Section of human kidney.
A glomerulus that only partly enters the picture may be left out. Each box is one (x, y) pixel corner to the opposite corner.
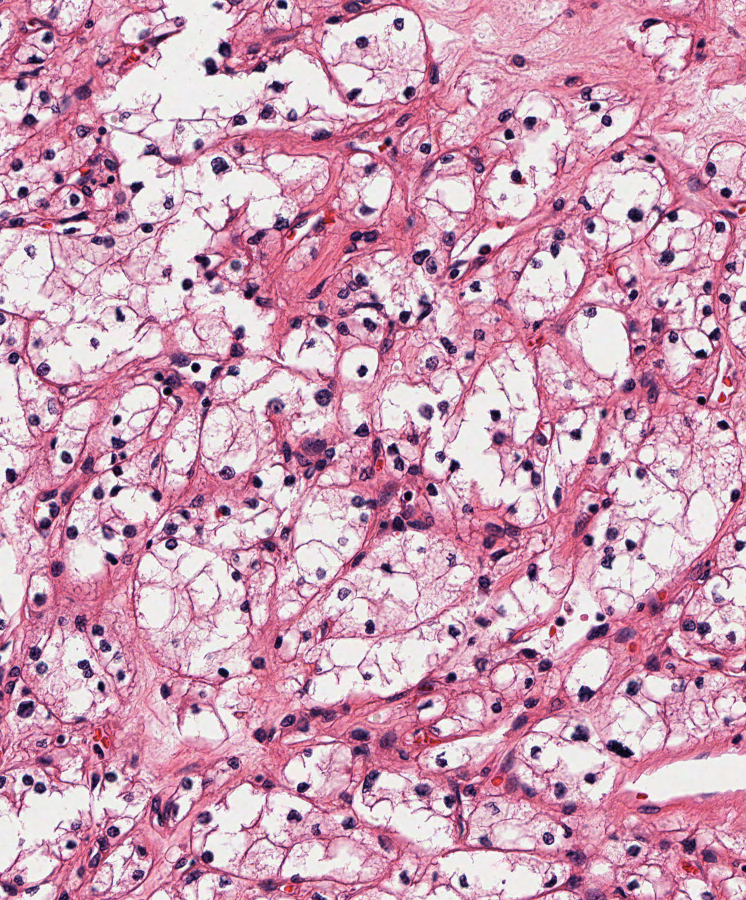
This field holds no glomerulus.